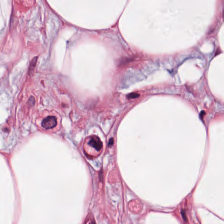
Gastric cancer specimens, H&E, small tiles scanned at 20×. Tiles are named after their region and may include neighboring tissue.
Adipose tissue.
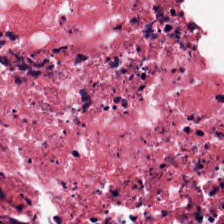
Debris.
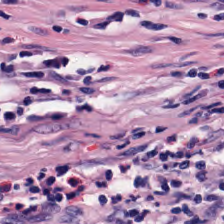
Stroma.
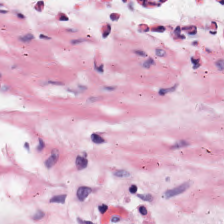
Stroma.
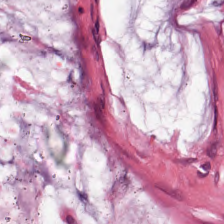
Mucus.
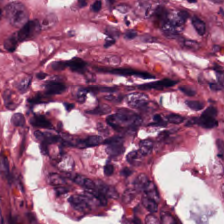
Tumor epithelium.